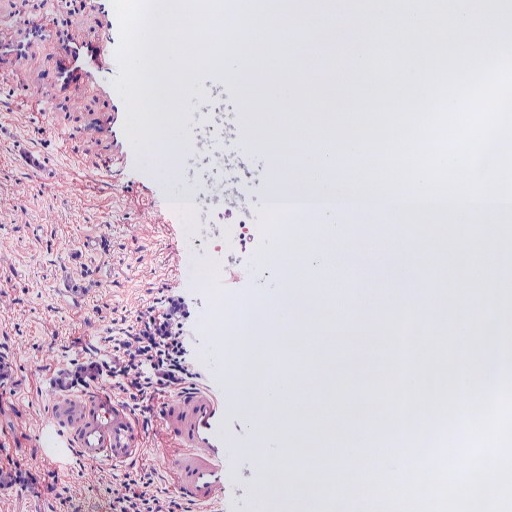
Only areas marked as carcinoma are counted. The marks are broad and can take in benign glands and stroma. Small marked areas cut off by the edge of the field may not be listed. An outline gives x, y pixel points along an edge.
Prostate needle biopsy, H&E, 10×.
Prostatic adenocarcinoma, Gleason pattern 5 in about 30% of the tissue.
Pattern 5:
19,207 17,224 2,223 0,217 0,235 13,234 31,240 48,260 39,268 43,275 28,286 21,281 12,257 2,256 7,268 4,270 6,281 22,298 16,299 13,290 0,277 0,304 39,305 51,312 45,318 25,325 1,327 0,351 7,354 19,339 40,330 50,332 54,338 43,347 30,344 31,356 40,363 19,364 6,398 0,398 0,417 15,449 14,454 6,450 0,437 0,495 21,495 38,501 49,498 55,501 59,511 85,511 62,485 54,465 46,468 39,477 32,470 23,468 17,454 36,466 38,457 33,437 23,427 23,407 16,400 16,393 37,374 46,374 45,381 34,388 35,399 39,404 53,390 66,394 66,399 52,406 50,420 58,429 75,433 87,418 87,405 83,403 82,394 104,377 124,383 126,391 134,394 191,379 192,370 183,363 183,346 173,335 173,318 187,316 189,309 180,295 171,292 163,298 158,310 151,303 130,314 117,313 122,305 93,297 96,283 105,288 115,277 111,258 112,237 109,234 85,235 79,246 57,249 55,241 62,231 57,228 47,234 47,226 35,228 28,212
0,107 0,144 12,155 17,167 37,182 47,183 55,177 52,165 29,145 12,135
42,16 22,16 0,27 0,99 5,88 36,60 33,54 48,34